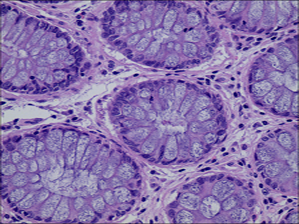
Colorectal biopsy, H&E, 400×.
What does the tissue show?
Normal colorectal mucosa.